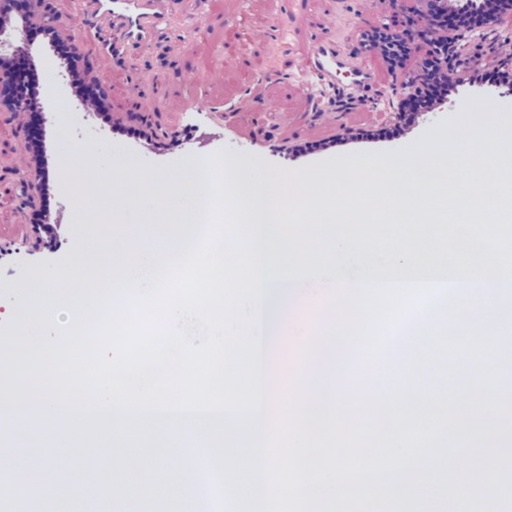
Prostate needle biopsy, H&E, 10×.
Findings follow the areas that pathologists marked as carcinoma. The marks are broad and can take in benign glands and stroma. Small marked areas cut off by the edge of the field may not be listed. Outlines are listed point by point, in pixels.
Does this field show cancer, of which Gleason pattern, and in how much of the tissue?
No carcinoma. Benign prostate.